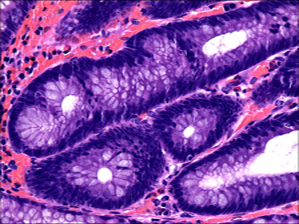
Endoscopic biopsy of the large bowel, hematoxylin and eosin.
Diagnosis: low-grade intraepithelial neoplasia.